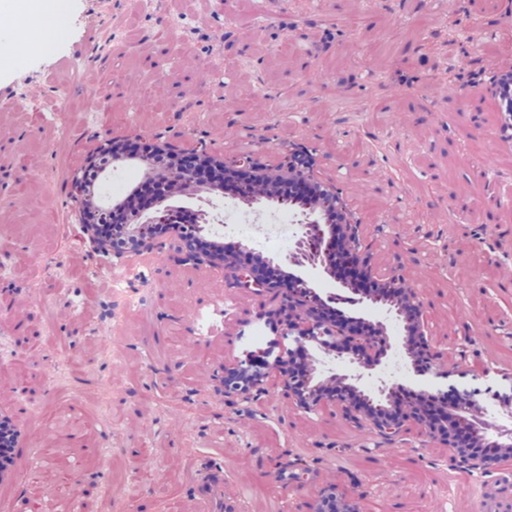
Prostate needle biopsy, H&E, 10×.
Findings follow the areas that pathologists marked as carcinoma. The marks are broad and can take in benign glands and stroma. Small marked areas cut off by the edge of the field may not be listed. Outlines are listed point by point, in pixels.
No carcinoma. Benign prostate.